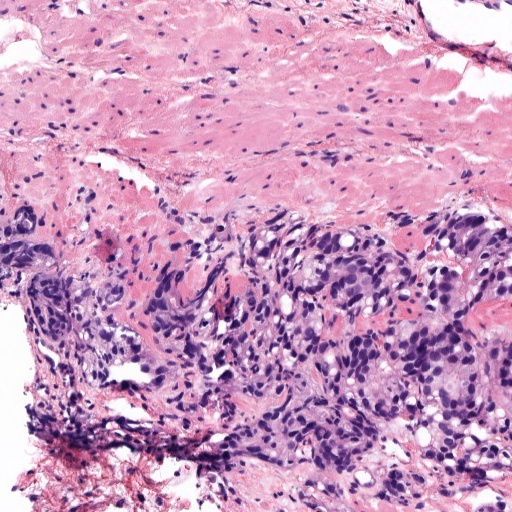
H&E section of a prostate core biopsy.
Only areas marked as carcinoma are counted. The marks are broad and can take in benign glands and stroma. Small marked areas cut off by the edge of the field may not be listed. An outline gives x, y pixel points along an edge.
Adenocarcinoma of the prostate, Gleason pattern 4 in about 30% of the tissue.
Pattern 4:
(138, 306) (148, 333) (198, 389) (270, 408) (235, 430) (223, 447) (228, 452) (271, 450) (287, 459) (314, 435) (332, 467) (347, 473) (378, 448) (380, 429) (410, 417) (410, 449) (430, 468) (461, 484) (511, 488) (511, 342) (487, 340) (467, 325) (481, 301) (511, 294) (511, 228) (487, 212) (453, 215) (439, 232) (443, 249) (466, 260) (458, 268) (407, 260) (362, 221) (282, 209) (240, 238) (247, 270) (239, 296) (216, 292) (231, 265) (223, 254) (188, 301) (179, 301) (181, 269) (173, 265)